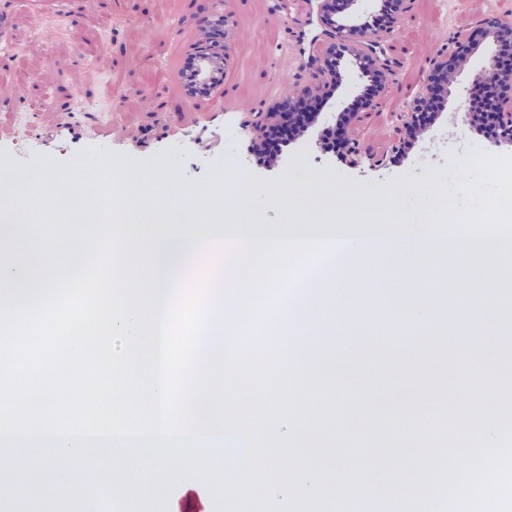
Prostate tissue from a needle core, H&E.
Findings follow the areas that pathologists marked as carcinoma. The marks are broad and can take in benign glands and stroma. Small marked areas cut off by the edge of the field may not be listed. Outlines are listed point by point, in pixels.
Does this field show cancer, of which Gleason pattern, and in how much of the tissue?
No carcinoma. Benign prostate.